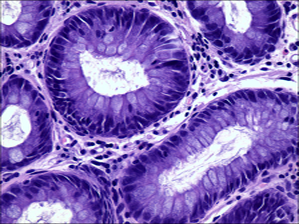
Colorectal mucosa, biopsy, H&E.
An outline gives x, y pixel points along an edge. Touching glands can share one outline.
This is low-grade intraepithelial neoplasia.
Epithelium:
(2, 0) (0, 45) (17, 48) (34, 42) (48, 22) (50, 0)
(19, 75) (12, 75) (0, 89) (0, 170) (14, 170) (51, 150) (45, 105)
(0, 195) (0, 223) (107, 222) (103, 200) (73, 175) (40, 175)
(171, 24) (133, 7) (89, 9) (64, 22) (45, 78) (55, 108) (79, 135) (129, 137) (178, 103) (189, 69)
(298, 101) (259, 89) (238, 90) (207, 105) (189, 127) (126, 169) (123, 194) (135, 219) (196, 221) (258, 168) (298, 154)
(187, 0) (192, 16) (205, 23) (206, 37) (236, 59) (274, 49) (280, 16) (275, 0)
(292, 215) (285, 196) (269, 188) (238, 205) (222, 218) (221, 223) (289, 223)